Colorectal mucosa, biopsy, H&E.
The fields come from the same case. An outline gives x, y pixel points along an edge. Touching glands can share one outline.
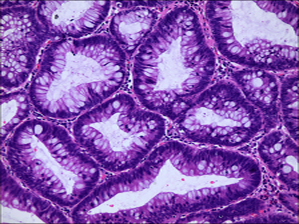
Glands in the picture above:
109,0 40,0 41,24 29,7 0,10 0,85 17,86 27,77 45,39 79,36 107,15
24,91 0,95 0,142 28,114 29,107
0,162 1,204 8,207 14,207 20,210 33,212 46,223 68,223 60,211 56,210 41,199 24,191 7,173
25,122 9,143 11,169 25,183 59,204 75,203 96,183 96,163 61,127 38,120
123,51 106,35 53,42 31,84 34,105 46,115 66,117 102,101 122,82
258,163 222,148 168,142 141,167 108,177 72,216 75,223 166,223 245,197 260,181
124,94 84,113 74,123 77,139 108,170 134,165 163,134 164,120 142,110
151,11 137,8 121,11 113,16 110,31 125,46 128,53 135,49 151,29 156,19 156,15
115,4 118,7 135,5 165,6 173,0 115,0
177,7 138,50 132,65 134,91 145,106 175,121 189,141 240,145 258,130 259,114 231,84 209,82 213,53 187,5
266,204 262,200 252,198 240,203 232,204 221,210 199,213 180,218 175,223 187,223 192,220 196,220 199,223 206,220 210,223 222,223 225,219 234,216 255,213 260,209 265,209
207,0 206,17 215,42 230,61 280,69 298,66 298,7 286,0
232,72 232,76 247,98 262,109 265,120 264,130 266,132 278,125 275,104 277,89 274,74 263,70
236,223 298,223 298,219 287,213 273,214 266,212 249,220
273,132 259,144 259,154 271,171 278,173 283,182 298,190 298,146 281,133
280,194 279,198 282,203 286,207 298,214 298,196 294,194
290,78 282,84 281,117 290,135 296,139 298,138 298,78
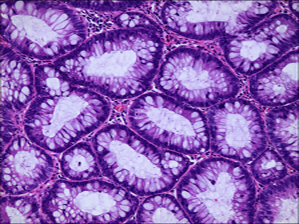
Glands in the picture above:
0,0 0,35 19,52 47,60 84,38 84,26 76,14 54,0
0,44 0,151 14,131 9,124 8,111 24,105 32,86 32,74 26,62
23,137 15,138 0,156 0,184 9,193 31,190 52,171 52,159
0,198 0,223 46,223 37,212 38,204 33,196
159,26 141,13 124,13 115,18 117,29 93,36 51,64 39,65 35,70 37,96 26,113 27,135 46,149 60,152 103,122 109,111 106,101 75,84 95,87 113,98 146,90 162,47
42,209 54,223 118,223 134,211 138,201 122,188 104,181 59,180 43,197
61,0 79,8 88,7 110,11 124,10 132,6 139,7 143,3 143,0
85,142 80,142 71,147 62,156 62,170 65,175 72,179 86,179 97,174 93,153
95,134 103,173 140,195 168,190 187,168 181,155 158,149 126,126 109,125
131,105 128,115 133,128 156,145 183,153 208,148 205,119 197,108 154,93 139,97
137,212 137,223 191,223 175,198 168,194 147,197
157,85 168,94 198,106 218,102 238,90 237,78 217,58 191,48 168,53
162,7 168,29 194,39 216,38 227,61 244,74 298,45 298,23 286,14 254,25 274,9 276,0 166,0
180,181 178,199 194,223 252,223 254,186 247,171 237,163 223,158 205,159
213,106 208,117 214,151 246,162 264,148 265,136 256,107 243,99
298,50 291,51 251,77 251,94 260,103 281,105 298,99
269,149 262,152 251,164 254,177 261,183 280,179 286,174 285,166 279,156
298,176 292,176 278,185 263,189 259,195 255,223 298,223
267,112 266,124 270,141 276,145 284,159 298,170 298,102
Impression: low-grade intraepithelial neoplasia.